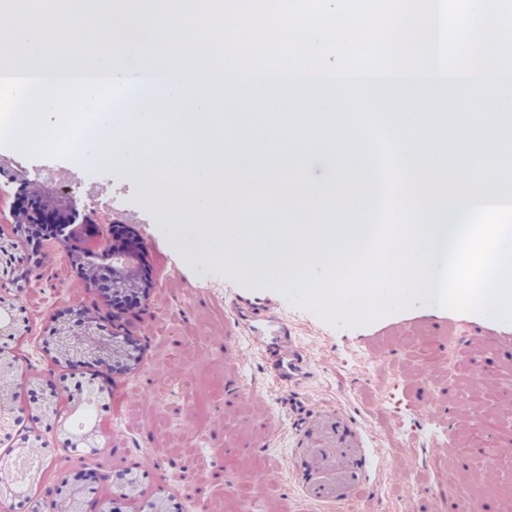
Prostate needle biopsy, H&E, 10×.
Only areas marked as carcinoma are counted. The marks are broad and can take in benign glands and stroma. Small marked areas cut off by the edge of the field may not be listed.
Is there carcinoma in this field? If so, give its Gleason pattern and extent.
Yes: adenocarcinoma, Gleason pattern 3.
Pattern 3 in about 35% of the tissue.